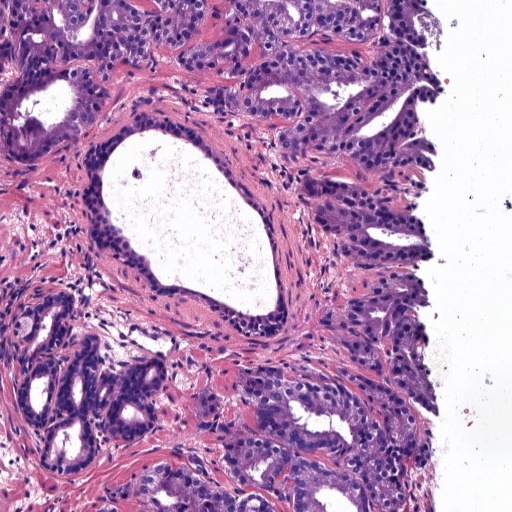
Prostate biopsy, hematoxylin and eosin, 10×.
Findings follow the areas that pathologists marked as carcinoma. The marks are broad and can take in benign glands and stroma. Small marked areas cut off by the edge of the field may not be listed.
Prostatic adenocarcinoma, Gleason pattern 4 in about 10% and pattern 3 in under 5% of the tissue.
No cribriform glands.